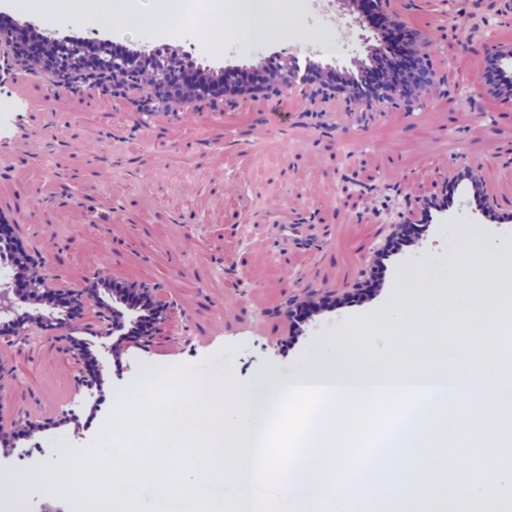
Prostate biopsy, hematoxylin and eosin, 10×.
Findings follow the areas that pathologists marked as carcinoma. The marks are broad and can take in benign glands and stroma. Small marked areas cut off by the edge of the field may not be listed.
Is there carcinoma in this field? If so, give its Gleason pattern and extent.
No carcinoma. Benign prostate.